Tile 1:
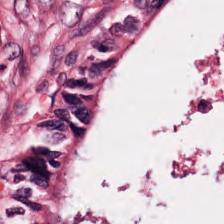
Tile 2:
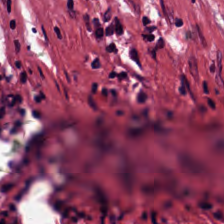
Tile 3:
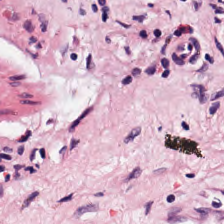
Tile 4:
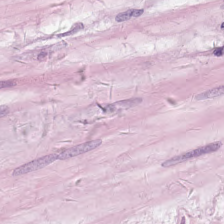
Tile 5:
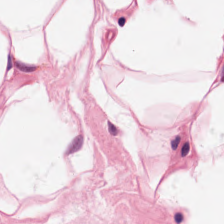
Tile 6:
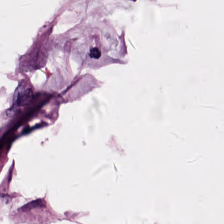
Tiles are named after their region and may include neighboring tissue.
Tiles from H&E slides of gastric cancer.
Tile 1: tumor epithelium.
Tile 2: smooth muscle.
Tile 3: stroma.
Tile 4: smooth muscle.
Tile 5: adipose tissue.
Tile 6: mucin.